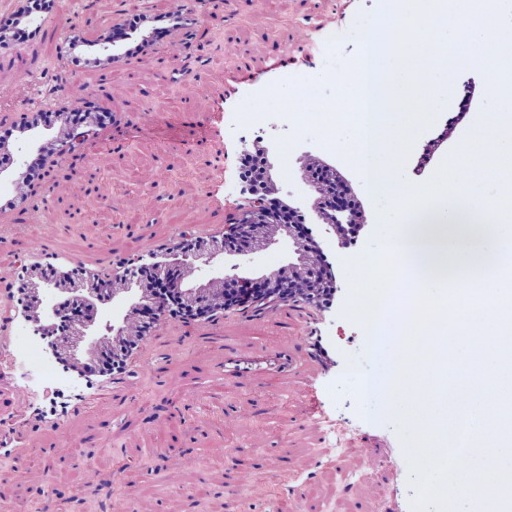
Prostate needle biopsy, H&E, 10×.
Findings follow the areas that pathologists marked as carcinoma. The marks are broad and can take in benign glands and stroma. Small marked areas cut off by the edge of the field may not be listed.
Benign prostatic tissue; no carcinoma.